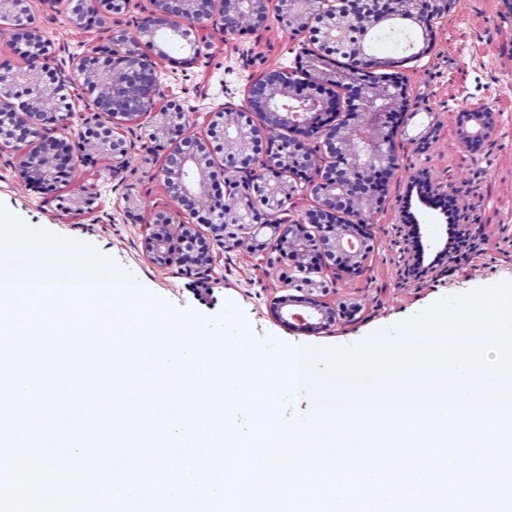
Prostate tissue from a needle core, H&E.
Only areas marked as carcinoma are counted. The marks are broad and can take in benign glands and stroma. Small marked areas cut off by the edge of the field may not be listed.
Adenocarcinoma, Gleason pattern 3 in about 70% and pattern 4 in about 5% of the tissue.